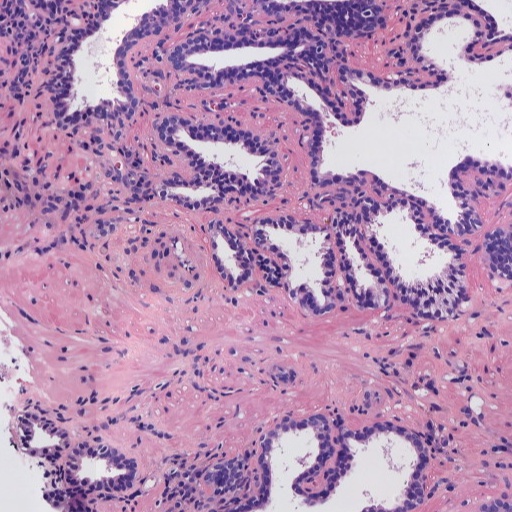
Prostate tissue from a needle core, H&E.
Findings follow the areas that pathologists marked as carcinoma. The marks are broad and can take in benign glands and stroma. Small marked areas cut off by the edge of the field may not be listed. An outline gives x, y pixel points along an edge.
No carcinoma. Benign prostate.